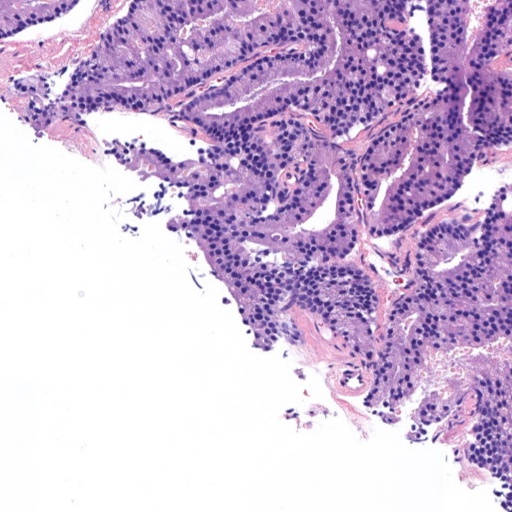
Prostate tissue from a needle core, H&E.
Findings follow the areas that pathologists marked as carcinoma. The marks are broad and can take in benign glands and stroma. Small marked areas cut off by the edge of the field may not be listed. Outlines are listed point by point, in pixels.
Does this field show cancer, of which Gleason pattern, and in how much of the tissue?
Yes: prostatic adenocarcinoma, Gleason pattern 4.
Pattern 4 in about 80% of the tissue.
No cribriform glands.
Pattern 4:
(0, 39) (32, 35) (79, 13) (83, 0) (0, 0)
(99, 0) (109, 29) (60, 107) (181, 100) (188, 133) (226, 142) (191, 180) (191, 214) (261, 344) (316, 308) (343, 344) (378, 352) (386, 401) (478, 396) (471, 455) (511, 495) (511, 183) (436, 212) (472, 164) (511, 148) (511, 0)